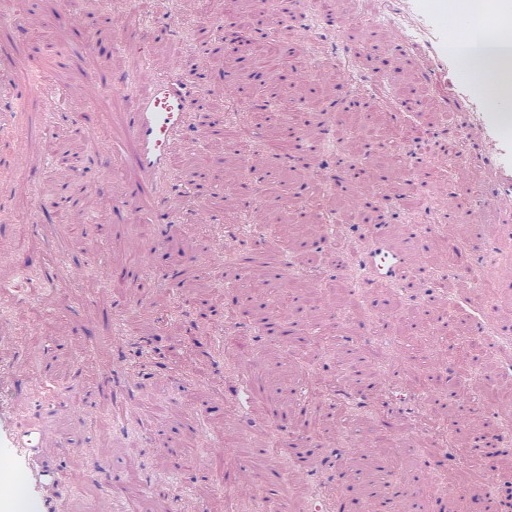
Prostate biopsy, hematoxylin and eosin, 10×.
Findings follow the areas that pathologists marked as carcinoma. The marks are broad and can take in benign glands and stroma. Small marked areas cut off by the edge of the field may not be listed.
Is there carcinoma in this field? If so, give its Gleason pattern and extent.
No carcinoma. Benign prostate.